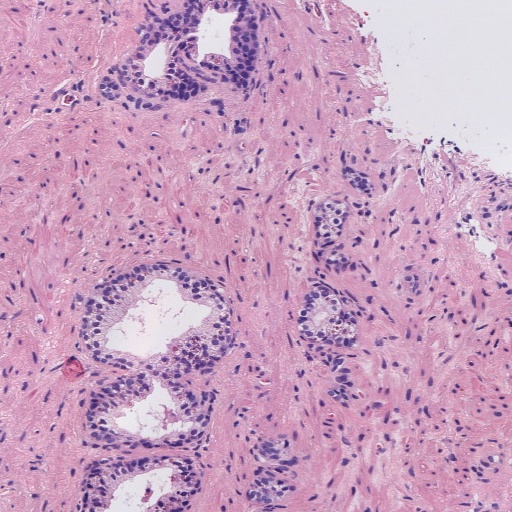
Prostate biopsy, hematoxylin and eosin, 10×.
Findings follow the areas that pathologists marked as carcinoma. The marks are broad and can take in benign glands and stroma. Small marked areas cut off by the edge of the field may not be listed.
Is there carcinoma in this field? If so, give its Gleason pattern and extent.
Benign prostatic tissue; no carcinoma.